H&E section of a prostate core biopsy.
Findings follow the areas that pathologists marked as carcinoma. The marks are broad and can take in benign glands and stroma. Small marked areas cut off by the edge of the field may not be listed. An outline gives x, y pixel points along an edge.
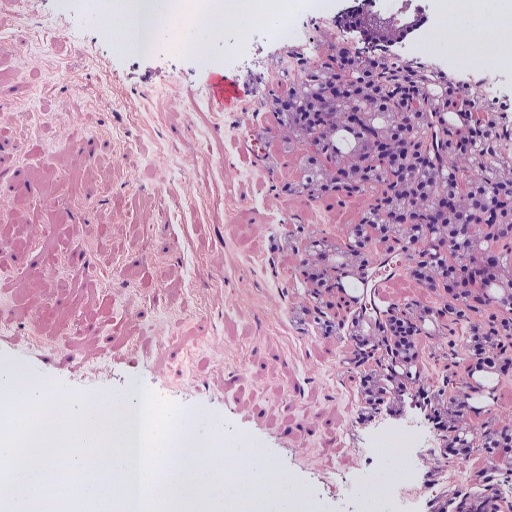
Adenocarcinoma of the prostate, Gleason pattern 4 in about 45% of the tissue.
Cribriform pattern: absent.
Pattern 4:
(352, 5) (341, 43) (319, 63) (283, 52) (253, 109) (251, 165) (298, 144) (298, 174) (273, 181) (286, 215) (263, 234) (287, 332) (344, 356) (363, 427) (400, 414) (406, 389) (424, 397) (442, 451) (422, 473) (444, 490) (427, 511) (511, 511) (511, 126) (479, 91) (396, 56) (405, 23)